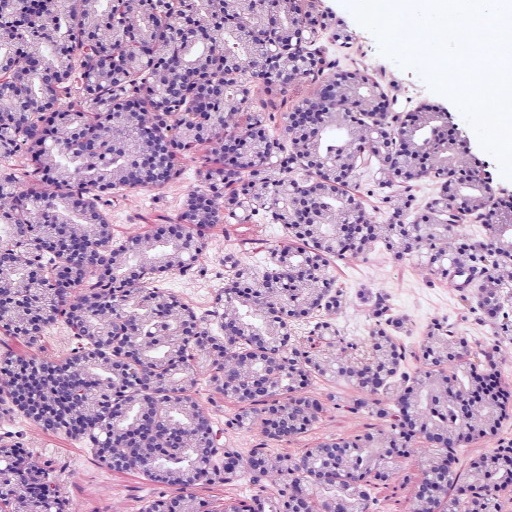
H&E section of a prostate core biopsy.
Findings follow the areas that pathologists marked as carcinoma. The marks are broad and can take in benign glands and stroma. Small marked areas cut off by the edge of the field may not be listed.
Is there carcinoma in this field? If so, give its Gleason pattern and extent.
Yes: adenocarcinoma, Gleason pattern 4.
Pattern 4 in nearly all of the tissue.